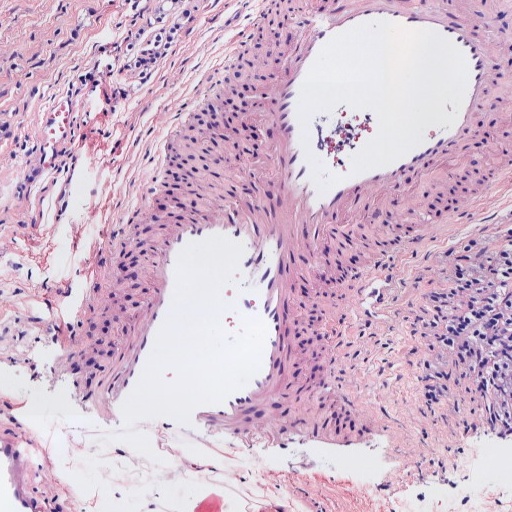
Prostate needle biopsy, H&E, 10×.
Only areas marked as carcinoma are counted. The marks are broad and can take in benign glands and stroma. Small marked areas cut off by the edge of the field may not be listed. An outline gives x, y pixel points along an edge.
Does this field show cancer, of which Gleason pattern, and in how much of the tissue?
Yes: adenocarcinoma, Gleason patterns 5 and 4.
Pattern 5 in about 10% and pattern 4 in about 5% of the tissue.
Pattern 5:
216,0 106,0 95,6 58,0 21,28 0,14 0,264 22,233 37,182 58,150 103,109 112,109 117,120
Pattern 4:
511,209 421,273 421,402 440,417 511,422